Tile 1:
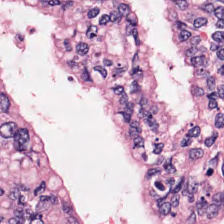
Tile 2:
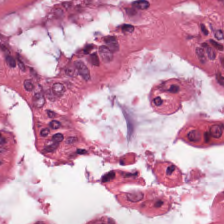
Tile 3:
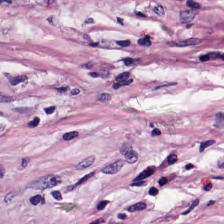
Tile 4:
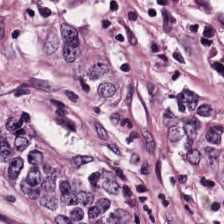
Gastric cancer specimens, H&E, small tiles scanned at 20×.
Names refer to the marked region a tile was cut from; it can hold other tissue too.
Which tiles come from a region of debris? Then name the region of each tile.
None of them.
Tile 1: tumor epithelium.
Tile 2: tumor epithelium.
Tile 3: stroma.
Tile 4: tumor epithelium.